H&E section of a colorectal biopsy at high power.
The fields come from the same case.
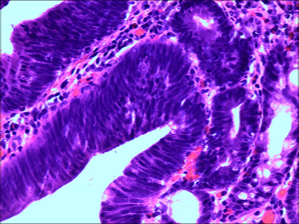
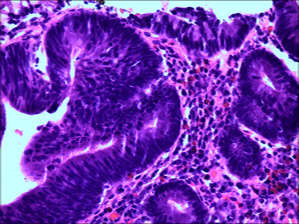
This is high-grade intraepithelial neoplasia.